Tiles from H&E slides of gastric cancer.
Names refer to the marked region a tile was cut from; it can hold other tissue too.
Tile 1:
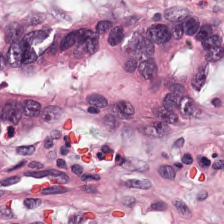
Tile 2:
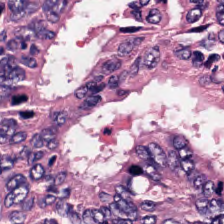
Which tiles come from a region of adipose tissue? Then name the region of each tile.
None of them.
Tile 1: tumor epithelium.
Tile 2: tumor epithelium.